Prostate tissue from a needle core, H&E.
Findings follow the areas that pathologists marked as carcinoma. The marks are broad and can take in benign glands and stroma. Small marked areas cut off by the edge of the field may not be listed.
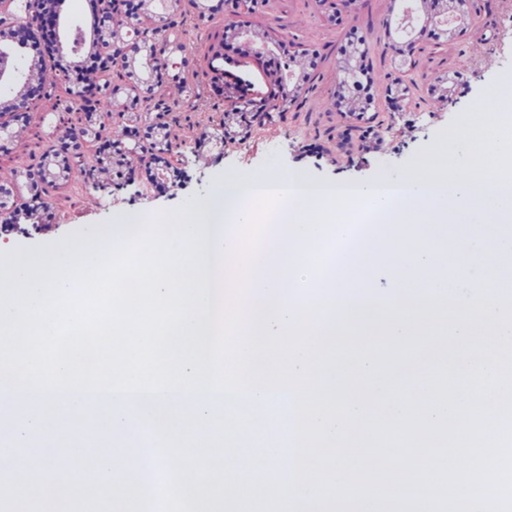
Adenocarcinoma, Gleason pattern 4 in about 75% of the tissue.